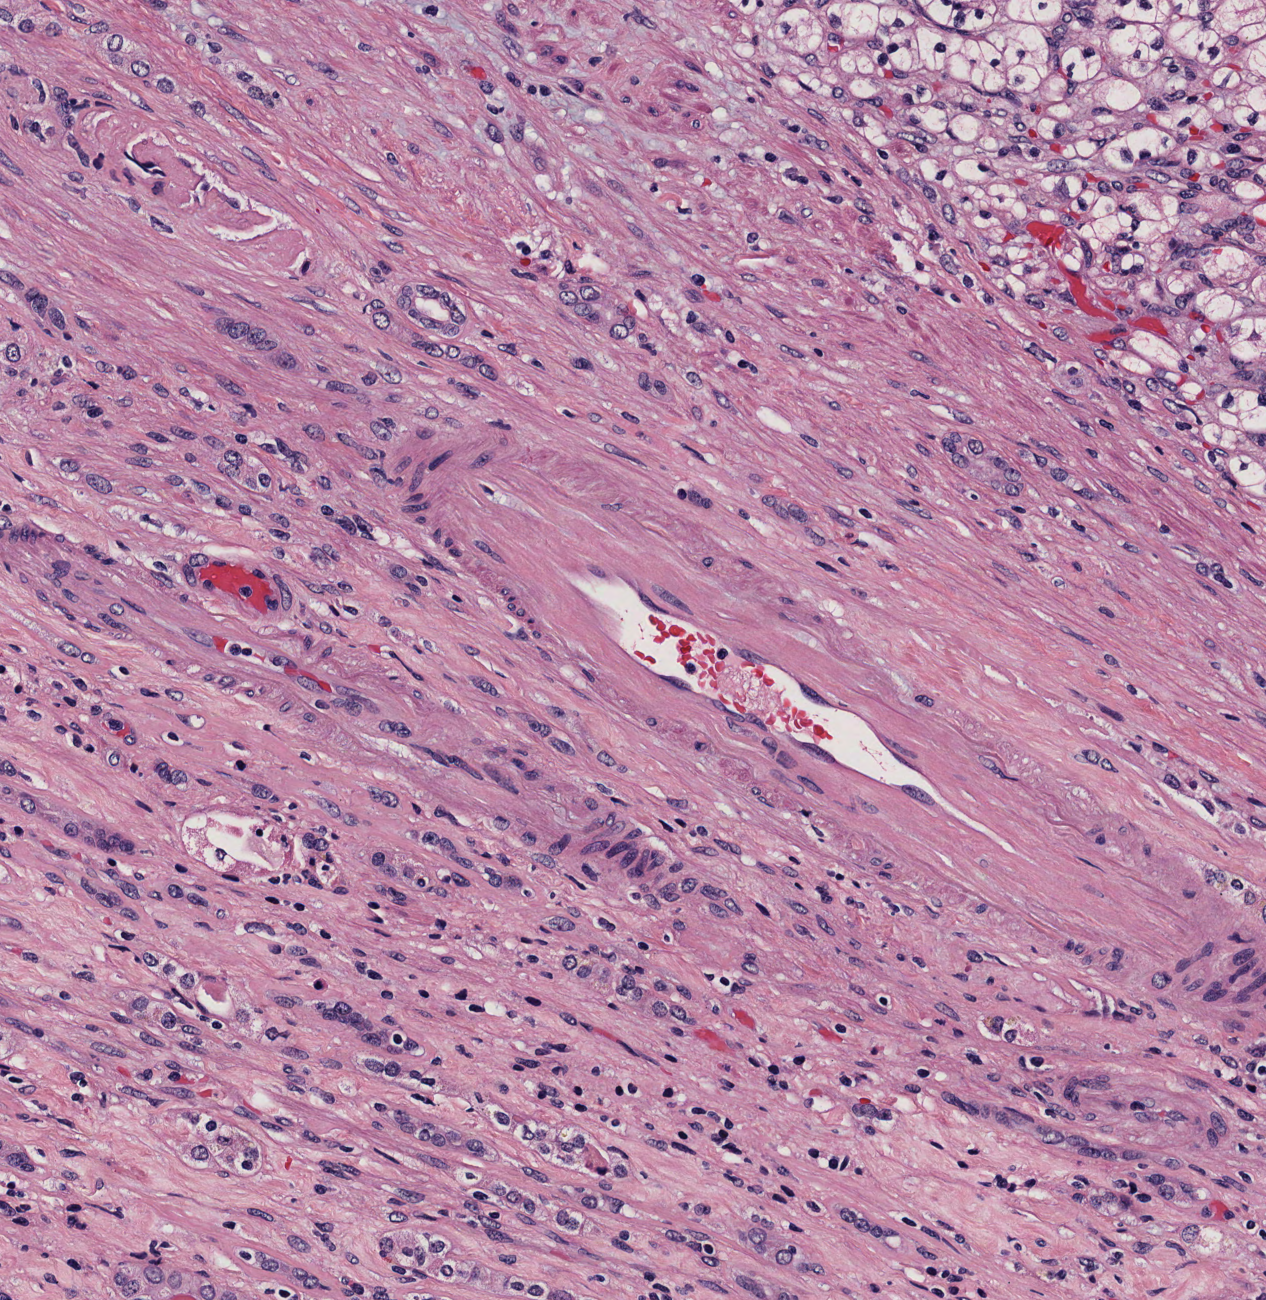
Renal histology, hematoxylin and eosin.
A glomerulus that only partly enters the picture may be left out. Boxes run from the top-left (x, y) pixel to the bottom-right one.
This field holds no glomerulus.